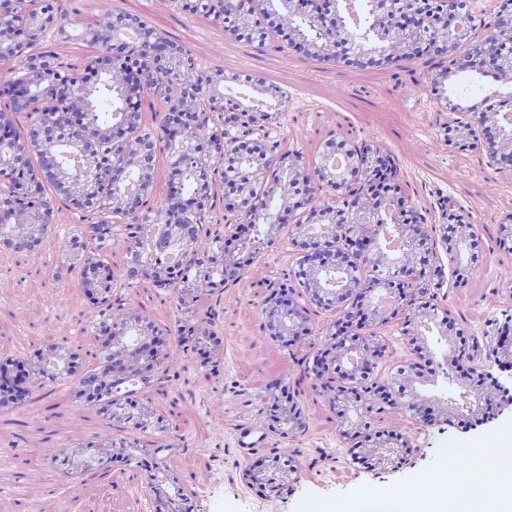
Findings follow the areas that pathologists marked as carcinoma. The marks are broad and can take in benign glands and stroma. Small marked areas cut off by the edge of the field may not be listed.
H&E section of a prostate core biopsy.
Prostatic adenocarcinoma, Gleason pattern 3 in nearly all of the tissue.